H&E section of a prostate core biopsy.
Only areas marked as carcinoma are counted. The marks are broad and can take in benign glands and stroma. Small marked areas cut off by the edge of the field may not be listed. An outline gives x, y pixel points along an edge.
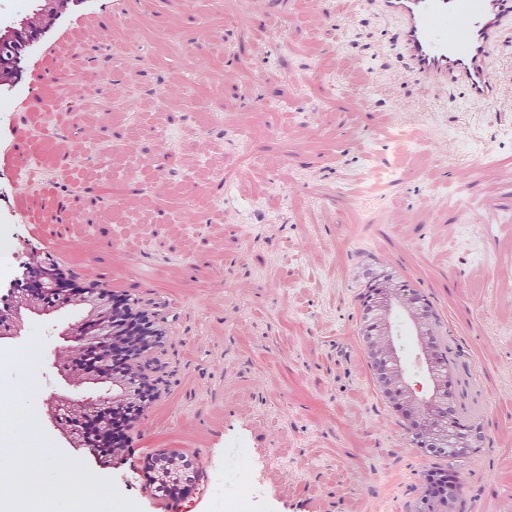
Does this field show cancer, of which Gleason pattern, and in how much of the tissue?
Yes: adenocarcinoma, Gleason patterns 3 and 4.
Pattern 3 in about 5% and pattern 4 in under 5% of the tissue.
Pattern 3:
(64, 0) (40, 0) (36, 9) (24, 15) (0, 40) (0, 88) (15, 85) (23, 68) (24, 49) (45, 35) (61, 14)
(351, 242) (346, 247) (347, 281) (368, 361) (386, 407) (412, 433) (413, 442) (430, 454) (455, 458) (479, 451) (488, 431) (479, 422) (455, 418) (451, 376) (433, 332) (429, 302) (388, 260) (366, 245)
Pattern 4:
(430, 461) (422, 473) (423, 478) (429, 483) (429, 488) (415, 511) (464, 511) (464, 491) (459, 472) (449, 462)